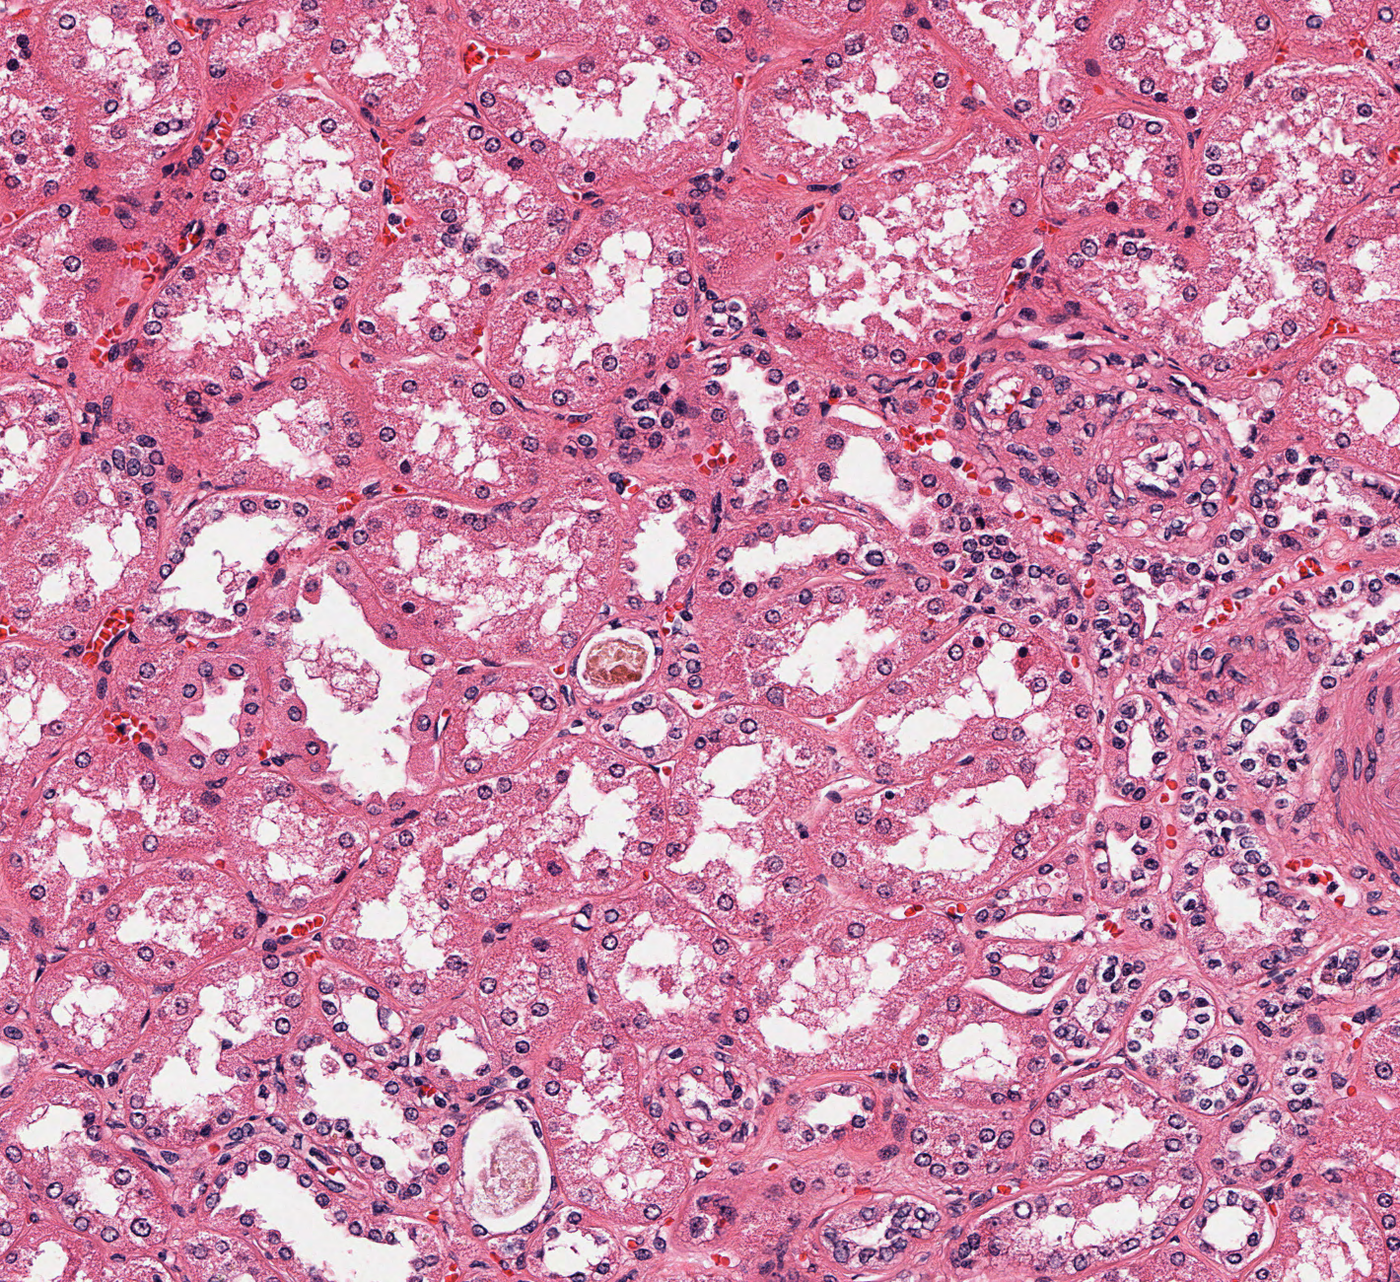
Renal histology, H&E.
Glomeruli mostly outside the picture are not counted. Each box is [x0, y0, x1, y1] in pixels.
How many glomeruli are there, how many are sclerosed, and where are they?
This field holds no glomerulus.